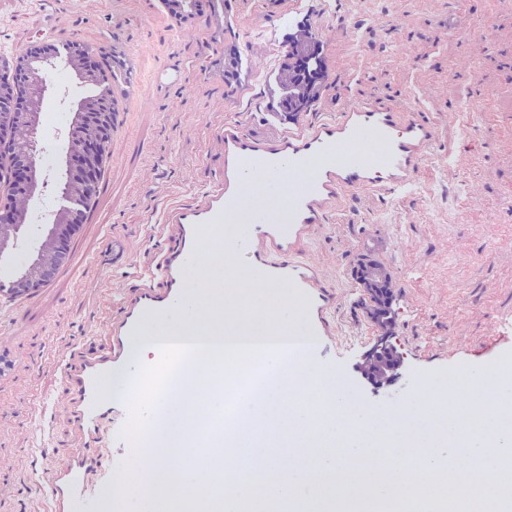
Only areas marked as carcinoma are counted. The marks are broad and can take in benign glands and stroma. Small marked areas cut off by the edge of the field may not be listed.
H&E section of a prostate core biopsy.
Adenocarcinoma, Gleason pattern 3 in about 30% of the tissue.